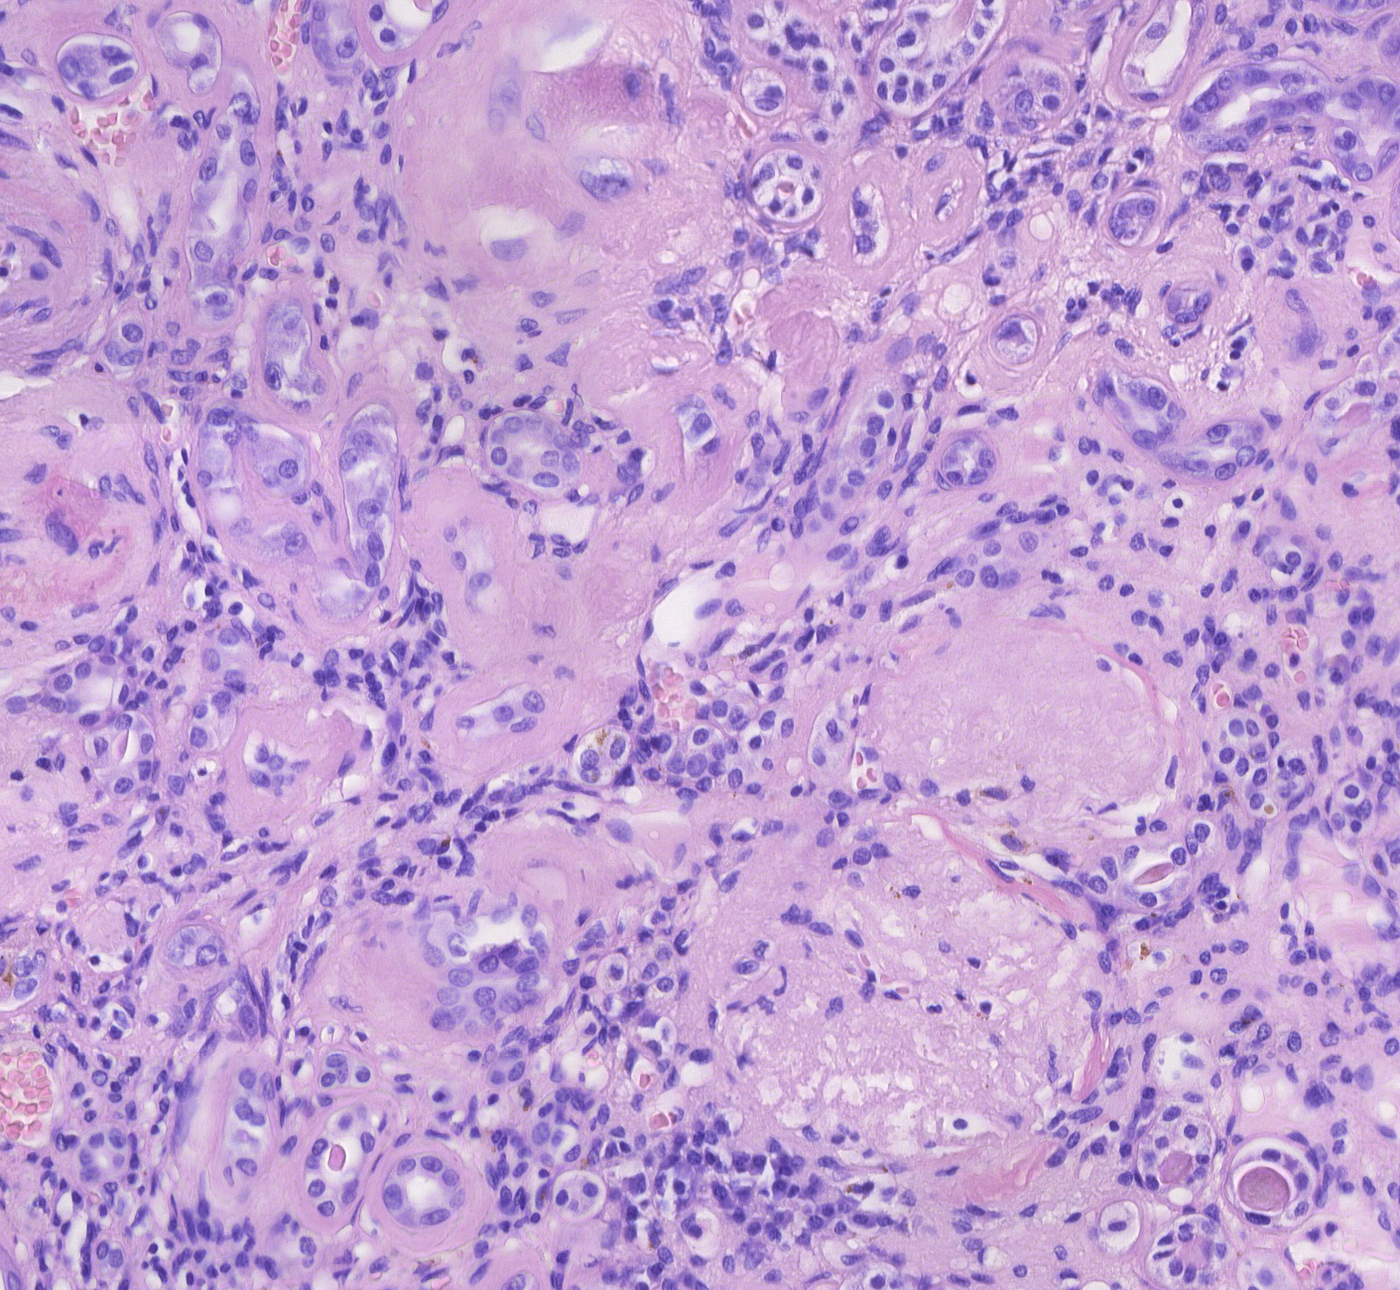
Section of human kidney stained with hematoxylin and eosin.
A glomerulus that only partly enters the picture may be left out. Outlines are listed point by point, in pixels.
Sclerotic glomerulus: 714,856 668,926 668,1013 799,1135 965,1178 1050,1163 1114,1104 1136,1018 1104,940 1039,880 877,818
Sclerotic glomerulus: 839,688 847,773 997,860 1082,879 1168,869 1213,793 1201,705 1144,640 1066,602 985,598 901,632
2 glomeruli, all sclerotic.